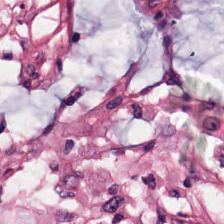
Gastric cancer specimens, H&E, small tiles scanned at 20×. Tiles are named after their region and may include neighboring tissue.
Mucus.
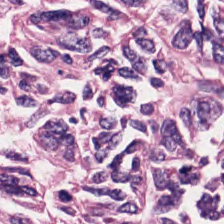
Tumor epithelium.
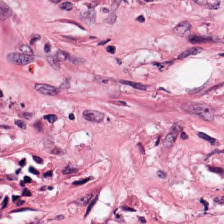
Stroma.
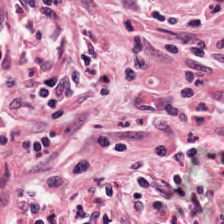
Stroma.
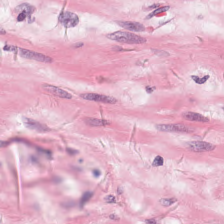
Muscle.
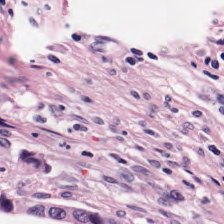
Stroma.
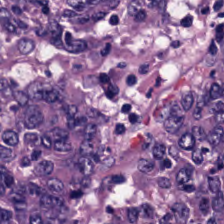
Tumor epithelium.
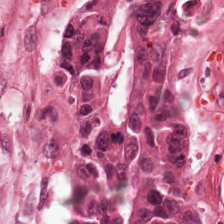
Tumor epithelium.